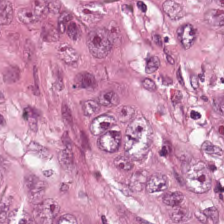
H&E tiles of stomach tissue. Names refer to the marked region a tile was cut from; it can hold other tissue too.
Tissue class: tumor epithelium.
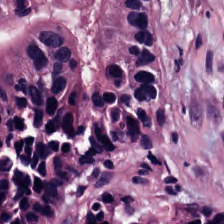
Tissue class: tumor epithelium.
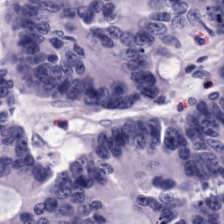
Tissue class: tumor epithelium.
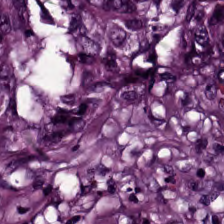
Tissue class: tumor epithelium.